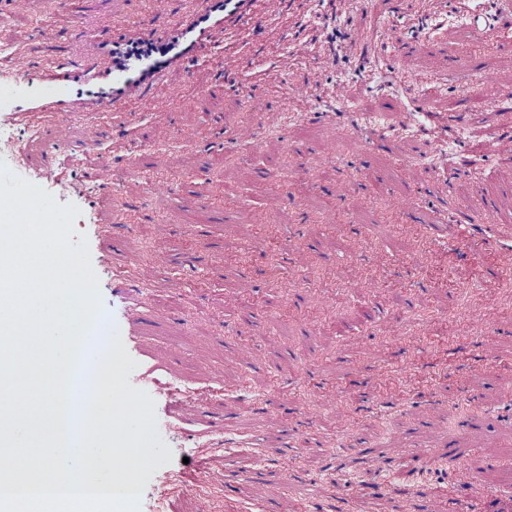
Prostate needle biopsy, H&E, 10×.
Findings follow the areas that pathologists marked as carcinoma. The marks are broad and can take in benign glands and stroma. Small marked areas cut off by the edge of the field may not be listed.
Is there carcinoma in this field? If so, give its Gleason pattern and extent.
No carcinoma. Benign prostate.